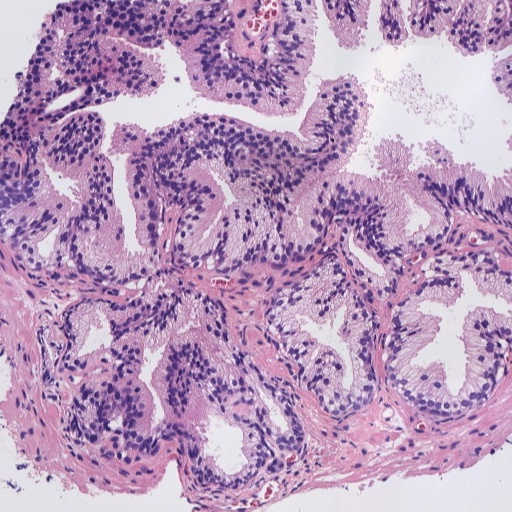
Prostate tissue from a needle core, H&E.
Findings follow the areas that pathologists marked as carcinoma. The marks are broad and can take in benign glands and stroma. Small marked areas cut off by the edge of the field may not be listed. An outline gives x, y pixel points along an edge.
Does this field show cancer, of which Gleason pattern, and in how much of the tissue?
No carcinoma. Benign prostate.